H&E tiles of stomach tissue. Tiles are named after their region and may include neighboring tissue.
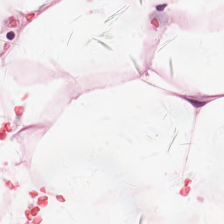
Region of adipose tissue.